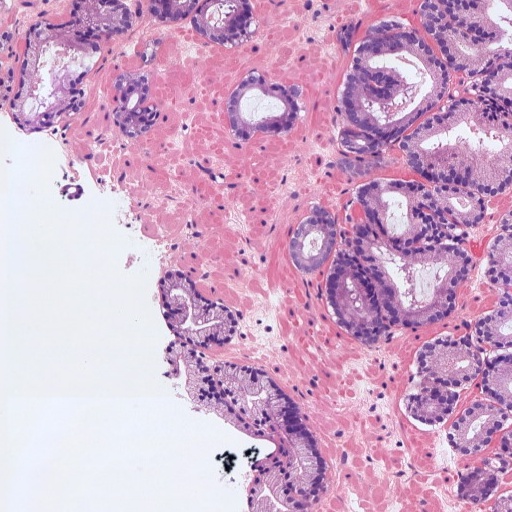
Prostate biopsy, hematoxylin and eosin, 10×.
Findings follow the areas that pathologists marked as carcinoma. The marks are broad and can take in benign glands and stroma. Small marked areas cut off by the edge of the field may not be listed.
Adenocarcinoma of the prostate, Gleason pattern 3 in about 50% of the tissue.